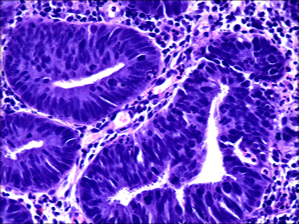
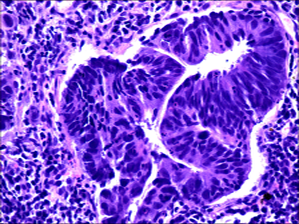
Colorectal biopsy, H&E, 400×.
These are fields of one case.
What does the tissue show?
Colorectal adenocarcinoma.